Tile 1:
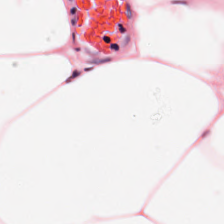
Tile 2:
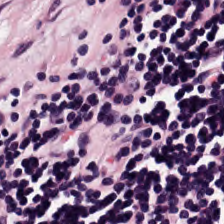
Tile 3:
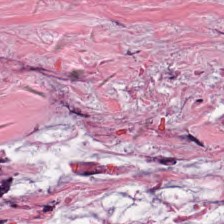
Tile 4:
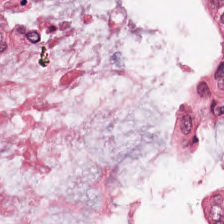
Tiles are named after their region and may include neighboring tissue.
Stomach tissue of gastric cancer patients, hematoxylin and eosin.
Tile 1: adipose tissue.
Tile 2: lymphocyte aggregate.
Tile 3: stroma.
Tile 4: mucus.